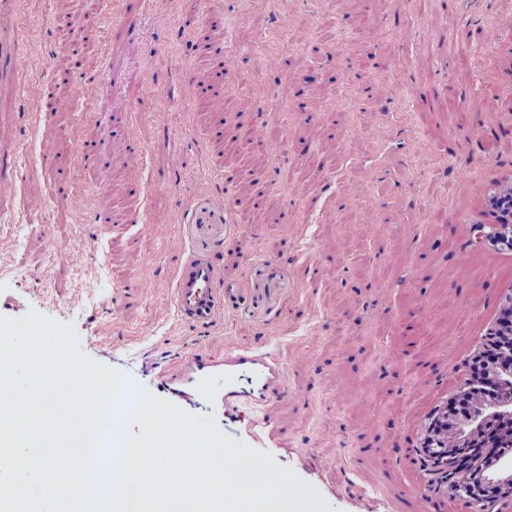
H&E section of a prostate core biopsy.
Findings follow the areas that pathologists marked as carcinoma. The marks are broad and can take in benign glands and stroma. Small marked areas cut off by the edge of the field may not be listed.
Benign prostatic tissue; no carcinoma.